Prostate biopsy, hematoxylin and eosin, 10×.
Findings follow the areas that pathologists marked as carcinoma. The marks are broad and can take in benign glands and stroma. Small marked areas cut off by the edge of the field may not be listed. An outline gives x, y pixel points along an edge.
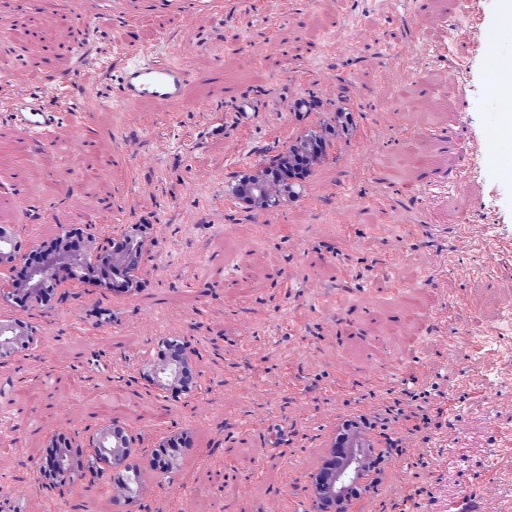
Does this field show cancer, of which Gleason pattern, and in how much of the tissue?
Yes: adenocarcinoma, Gleason pattern 3.
Pattern 3 in about 15% of the tissue.
Pattern 3:
0,212 0,392 21,386 30,479 93,511 144,511 169,493 195,452 194,340 172,322 137,344 96,345 81,336 77,319 100,291 140,283 158,219 136,208 102,225 64,226 27,248